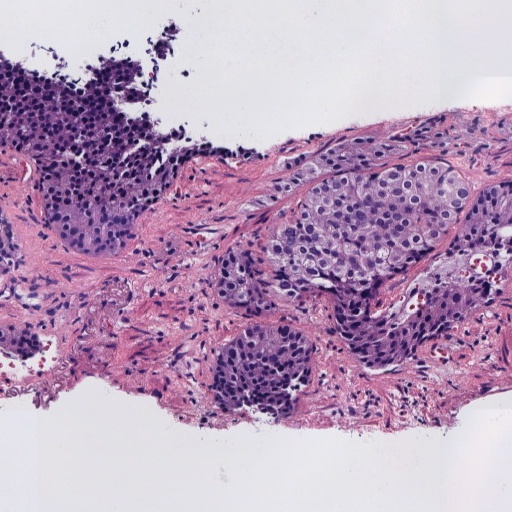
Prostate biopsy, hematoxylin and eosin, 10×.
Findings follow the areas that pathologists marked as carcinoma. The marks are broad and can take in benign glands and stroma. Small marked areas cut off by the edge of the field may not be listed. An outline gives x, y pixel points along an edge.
Diagnosis: adenocarcinoma of the prostate
Gleason pattern 5: about 55% of the tissue
Pattern 5:
(0, 57) (0, 153) (30, 177) (44, 232) (77, 258) (119, 253) (172, 172) (207, 147) (168, 145) (133, 114) (36, 65)
(511, 110) (398, 121) (297, 147) (278, 182) (225, 217) (225, 229) (241, 229) (311, 191) (252, 257) (213, 280) (225, 315) (290, 307) (285, 320) (239, 331) (206, 359) (218, 411) (258, 423) (300, 408) (321, 364) (300, 327) (305, 301) (325, 304) (342, 362) (363, 376) (419, 355) (489, 301) (511, 270)